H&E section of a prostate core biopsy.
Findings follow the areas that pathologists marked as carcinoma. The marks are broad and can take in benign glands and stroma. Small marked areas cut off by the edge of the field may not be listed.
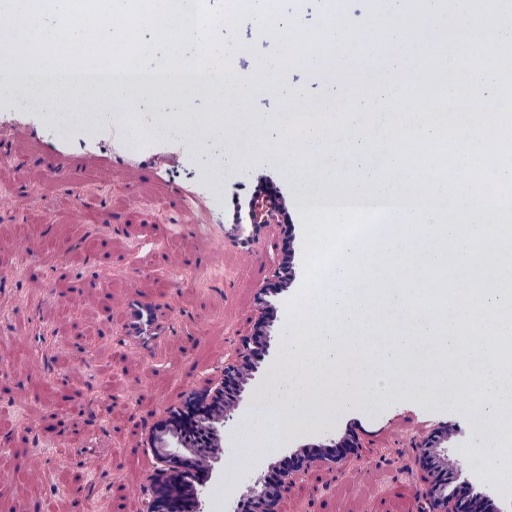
Benign prostatic tissue; no carcinoma.